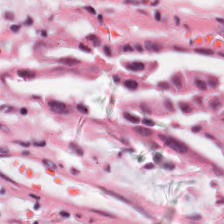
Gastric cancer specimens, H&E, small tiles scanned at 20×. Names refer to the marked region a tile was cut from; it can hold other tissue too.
Region of muscle.
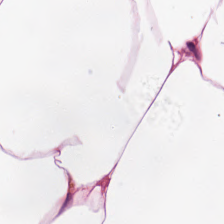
Region of adipose tissue.
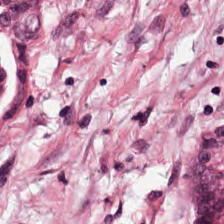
Region of stroma.
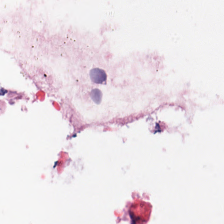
Region of mucus.